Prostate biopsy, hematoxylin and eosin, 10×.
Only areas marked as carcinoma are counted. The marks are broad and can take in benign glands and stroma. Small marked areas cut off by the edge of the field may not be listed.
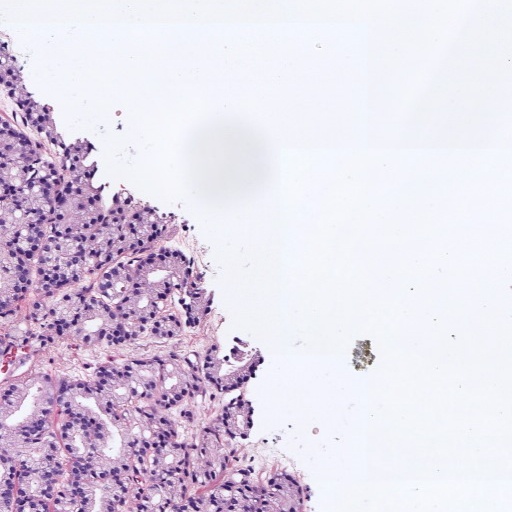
Adenocarcinoma, Gleason pattern 4 in nearly all of the tissue.